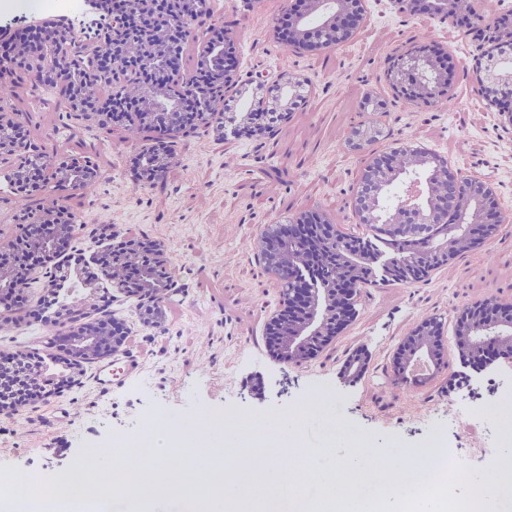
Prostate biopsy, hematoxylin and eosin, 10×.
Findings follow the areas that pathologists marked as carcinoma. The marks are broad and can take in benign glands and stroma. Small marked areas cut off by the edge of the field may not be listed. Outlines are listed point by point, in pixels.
Diagnosis: adenocarcinoma
Gleason pattern 3: about 45% of the tissue
Gleason pattern 4: about 35% of the tissue
Pattern 3:
265,0 243,44 251,75 334,126 349,172 273,203 235,241 212,340 265,392 348,384 384,429 499,392 494,367 511,372 511,0
Pattern 4:
237,21 129,10 25,59 0,56 0,429 70,410 86,383 180,325 176,238 104,205 161,207 184,158 237,120 250,75